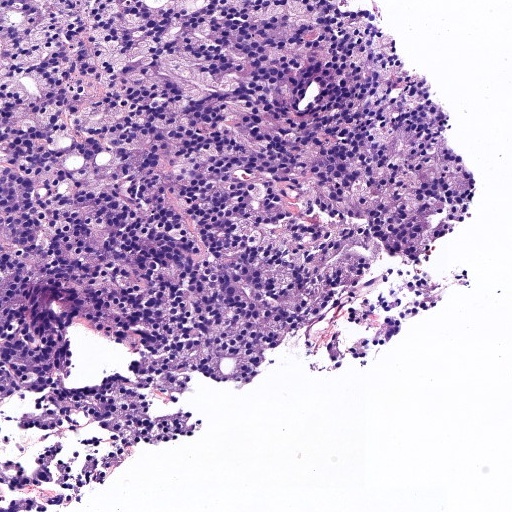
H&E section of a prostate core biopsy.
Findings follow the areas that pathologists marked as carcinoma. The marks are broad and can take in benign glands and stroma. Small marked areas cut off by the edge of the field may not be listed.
Diagnosis: adenocarcinoma
Gleason pattern 4: about 80% of the tissue
Cribriform glands are present.